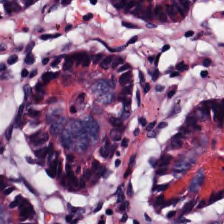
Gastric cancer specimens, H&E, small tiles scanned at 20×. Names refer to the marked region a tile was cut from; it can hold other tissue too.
Tissue class: tumor epithelium.
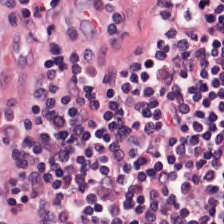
Tissue class: lymphocyte aggregate.
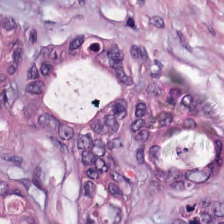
Tissue class: tumor epithelium.
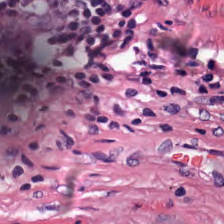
Tissue class: stroma.
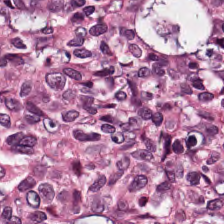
Tissue class: tumor epithelium.
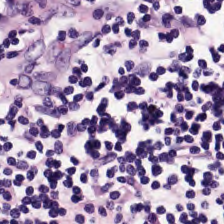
Tissue class: lymphocyte aggregate.